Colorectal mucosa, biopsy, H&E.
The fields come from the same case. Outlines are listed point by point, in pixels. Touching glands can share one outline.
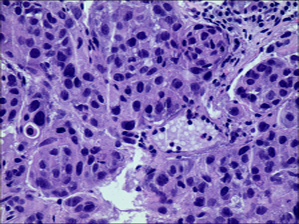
Tumor in the picture above:
(0, 0) (0, 222) (108, 223) (100, 187) (124, 166) (119, 144) (203, 94) (227, 33) (186, 25) (172, 0)
(298, 56) (263, 60) (234, 90) (251, 111) (250, 134) (203, 154) (162, 153) (136, 168) (147, 223) (298, 223)
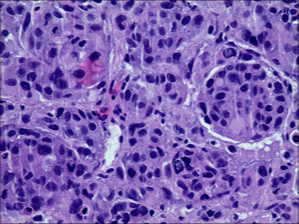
Tumor in the picture above:
(0, 0) (1, 97) (43, 100) (92, 87) (108, 76) (106, 36) (116, 28) (127, 36) (130, 77) (156, 83) (162, 97) (183, 95) (188, 69) (178, 49) (201, 22) (186, 0)
(233, 178) (211, 149) (168, 144) (159, 112) (128, 90) (120, 147) (105, 175) (96, 167) (100, 127) (87, 110) (59, 108) (32, 130) (0, 127) (0, 213) (38, 209) (67, 195) (81, 223) (139, 223) (177, 203) (215, 200)
(241, 63) (203, 84) (195, 105) (217, 133) (252, 143) (272, 133) (285, 118) (287, 93) (279, 79) (268, 77) (258, 64)
(273, 0) (266, 11) (267, 22) (259, 32) (265, 59) (298, 83) (298, 0)
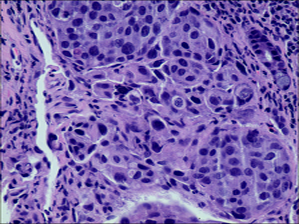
Tumor in the picture above:
(52, 0) (58, 53) (78, 66) (99, 99) (99, 117) (64, 135) (76, 161) (90, 161) (115, 182) (138, 177) (168, 188) (182, 181) (235, 217) (278, 204) (290, 187) (288, 155) (253, 128) (220, 131) (187, 170) (175, 170) (161, 152) (188, 118) (237, 109) (251, 96) (240, 58) (191, 7) (180, 10) (179, 0)
(122, 217) (122, 223) (201, 223) (184, 208) (153, 203) (132, 207)
(252, 31) (249, 36) (249, 45) (252, 53) (271, 72) (273, 80) (278, 87) (285, 89) (289, 85) (290, 79) (277, 50) (258, 30)
Diagnosis: colorectal adenocarcinoma.